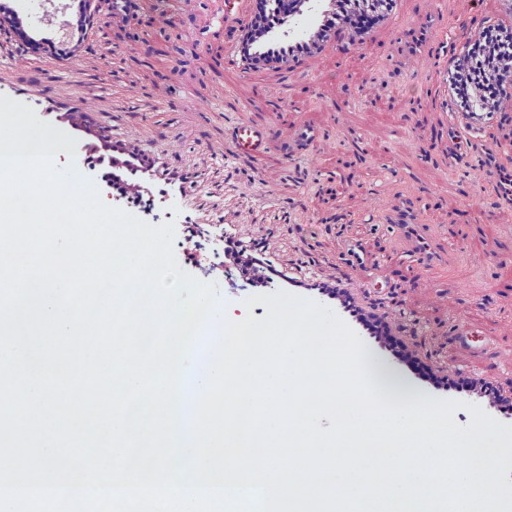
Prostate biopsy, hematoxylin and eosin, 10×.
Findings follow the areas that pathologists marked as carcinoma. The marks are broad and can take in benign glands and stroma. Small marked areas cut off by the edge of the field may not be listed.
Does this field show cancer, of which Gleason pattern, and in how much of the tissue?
No carcinoma. Benign prostate.